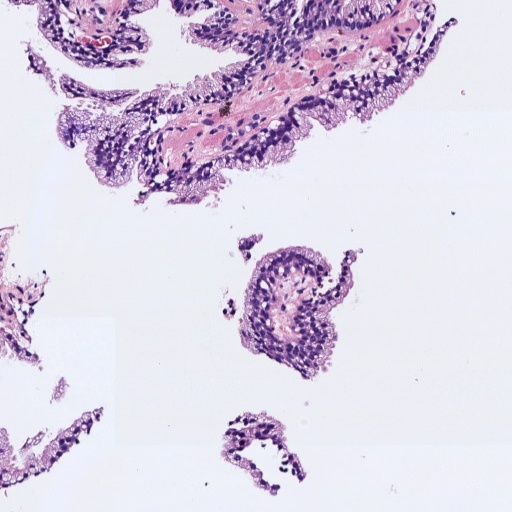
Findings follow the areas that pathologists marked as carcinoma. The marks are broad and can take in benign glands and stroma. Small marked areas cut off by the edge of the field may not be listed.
Prostate tissue from a needle core, H&E.
Benign prostatic tissue; no carcinoma.